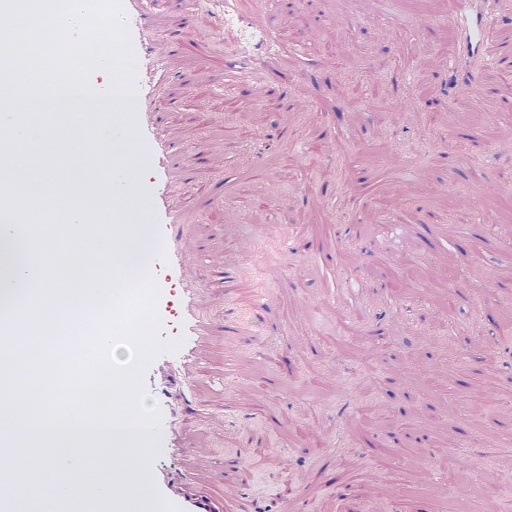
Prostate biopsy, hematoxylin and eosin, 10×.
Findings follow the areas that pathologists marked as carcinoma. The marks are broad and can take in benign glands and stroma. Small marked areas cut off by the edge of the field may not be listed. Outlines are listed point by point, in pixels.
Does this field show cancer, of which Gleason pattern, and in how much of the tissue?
No carcinoma. Benign prostate.